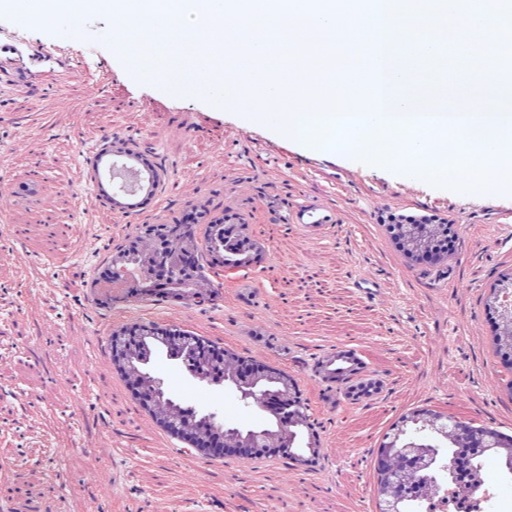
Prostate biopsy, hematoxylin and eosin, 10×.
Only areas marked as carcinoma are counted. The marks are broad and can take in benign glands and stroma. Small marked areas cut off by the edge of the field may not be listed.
Adenocarcinoma, Gleason pattern 3 in under 5% of the tissue.